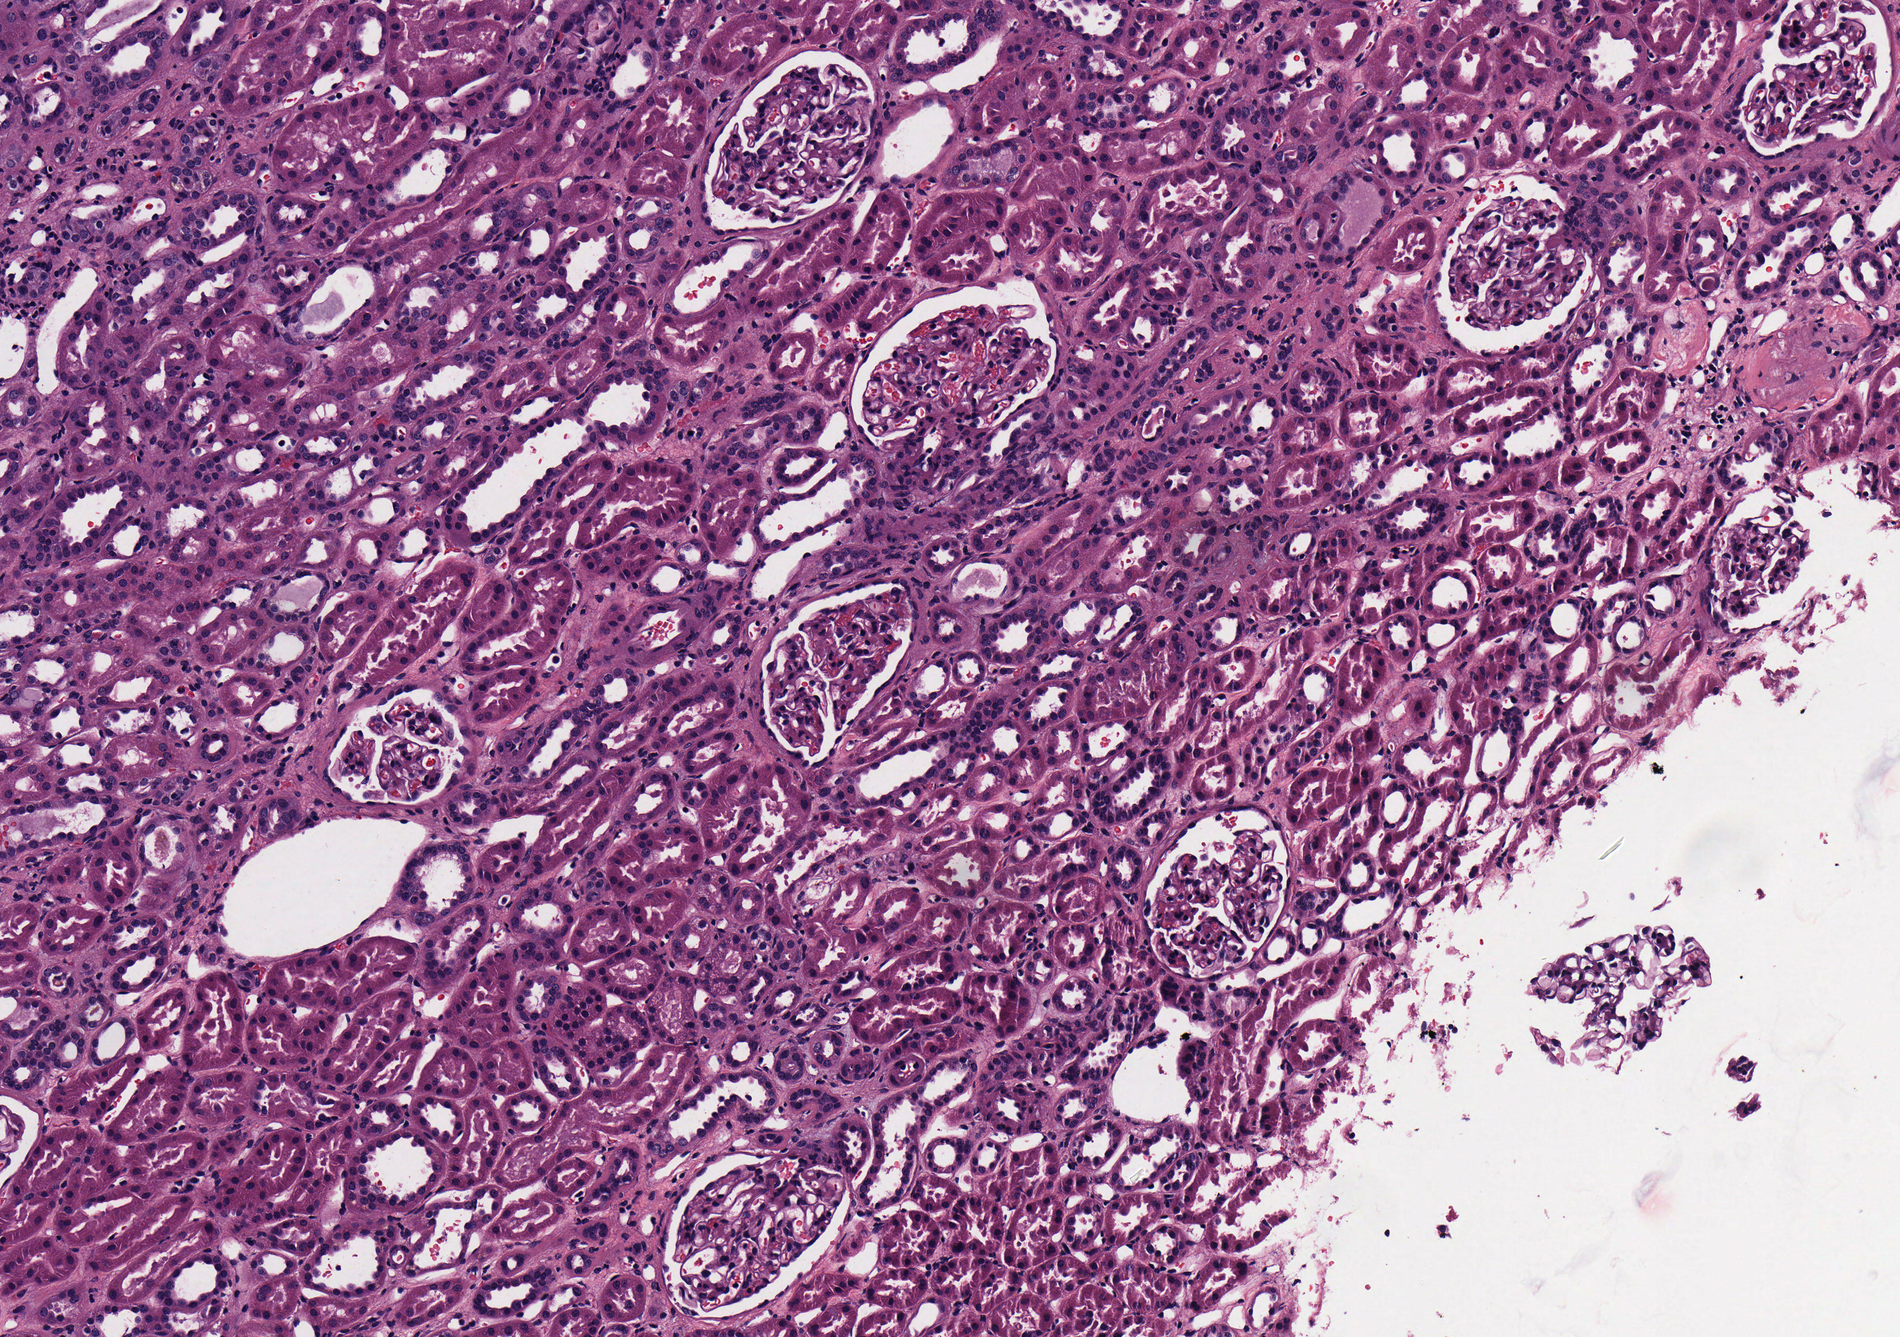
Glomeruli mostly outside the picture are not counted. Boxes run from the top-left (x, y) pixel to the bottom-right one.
Section of human kidney stained with hematoxylin and eosin.
Normal glomerulus: (315, 682) to (474, 811)
Normal glomerulus: (661, 1143) to (859, 1330)
Normal glomerulus: (697, 43) to (884, 240)
Normal glomerulus: (753, 568) to (927, 776)
Normal glomerulus: (845, 263) to (1071, 477)
Normal glomerulus: (1139, 796) to (1301, 988)
Normal glomerulus: (1429, 165) to (1608, 363)
Normal glomerulus: (1723, 0) to (1899, 171) (cut by the edge)
Sclerosed glomerulus: (1734, 303) to (1876, 424)
9 glomeruli: 8 normal and 1 sclerosed, so 11% are sclerosed.